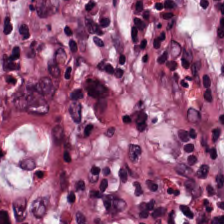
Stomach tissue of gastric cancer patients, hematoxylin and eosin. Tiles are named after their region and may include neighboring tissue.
Region of tumor epithelium.
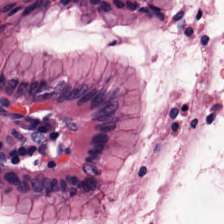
Region of normal mucosa.
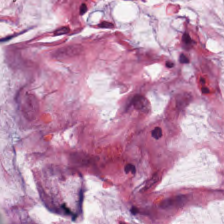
Region of mucus.
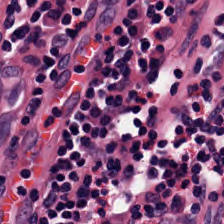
Region of lymphocyte aggregate.